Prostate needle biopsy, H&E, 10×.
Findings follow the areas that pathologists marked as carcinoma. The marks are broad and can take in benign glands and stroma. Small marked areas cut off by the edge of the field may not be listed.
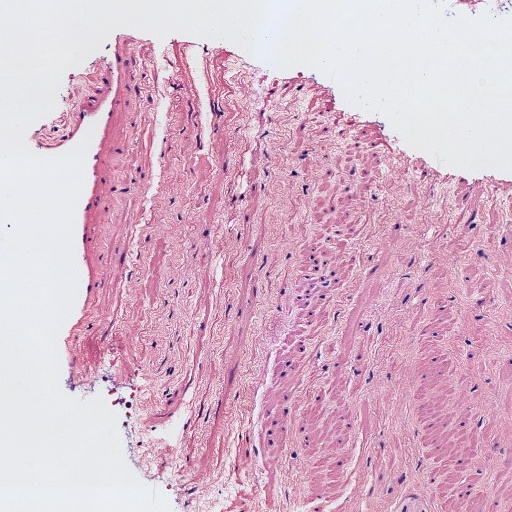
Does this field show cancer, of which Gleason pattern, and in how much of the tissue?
No carcinoma. Benign prostate.